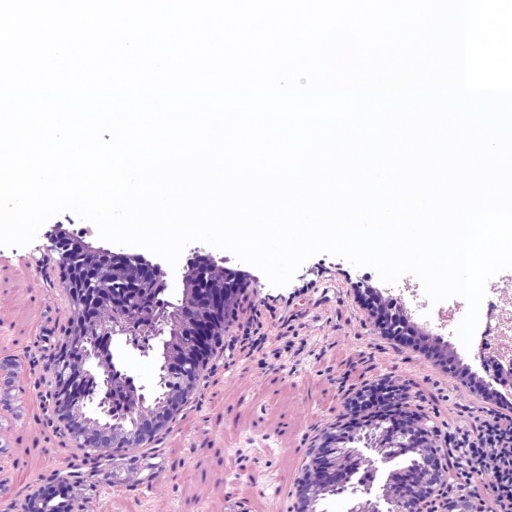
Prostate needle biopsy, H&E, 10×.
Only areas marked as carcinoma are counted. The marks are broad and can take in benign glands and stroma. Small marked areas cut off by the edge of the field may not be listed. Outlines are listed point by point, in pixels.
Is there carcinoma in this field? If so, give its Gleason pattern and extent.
Yes: adenocarcinoma, Gleason pattern 4.
Pattern 4 in under 5% of the tissue.
No cribriform glands.
Pattern 4:
19,352 0,355 0,479 7,472 7,466 1,458 10,453 6,444 6,433 12,428 21,434 30,421 28,408 23,402 27,364 24,355